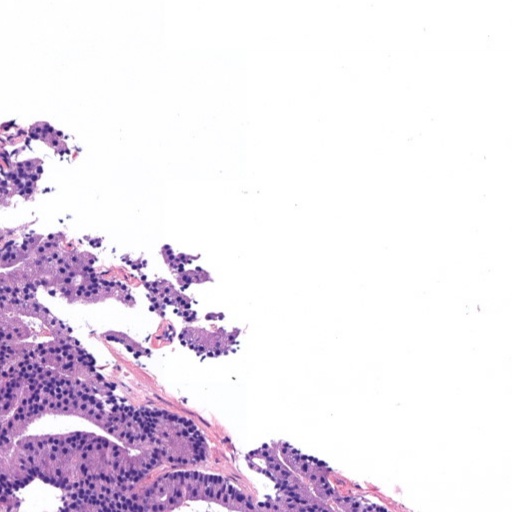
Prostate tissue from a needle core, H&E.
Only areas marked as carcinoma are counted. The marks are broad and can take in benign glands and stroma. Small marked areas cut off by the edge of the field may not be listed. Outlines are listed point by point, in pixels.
Diagnosis: adenocarcinoma
Gleason pattern 4: about 25% of the tissue
No cribriform glands.
Pattern 4:
(0, 233) (0, 319) (49, 301) (75, 298) (87, 292) (96, 280) (87, 242) (66, 232)
(260, 510) (245, 489) (222, 476) (229, 465) (183, 463) (158, 471) (130, 495) (120, 489) (76, 490) (60, 511) (191, 511) (192, 504) (214, 506) (215, 511)
(261, 445) (261, 462) (284, 496) (283, 506) (274, 511) (393, 511) (324, 457) (292, 442)